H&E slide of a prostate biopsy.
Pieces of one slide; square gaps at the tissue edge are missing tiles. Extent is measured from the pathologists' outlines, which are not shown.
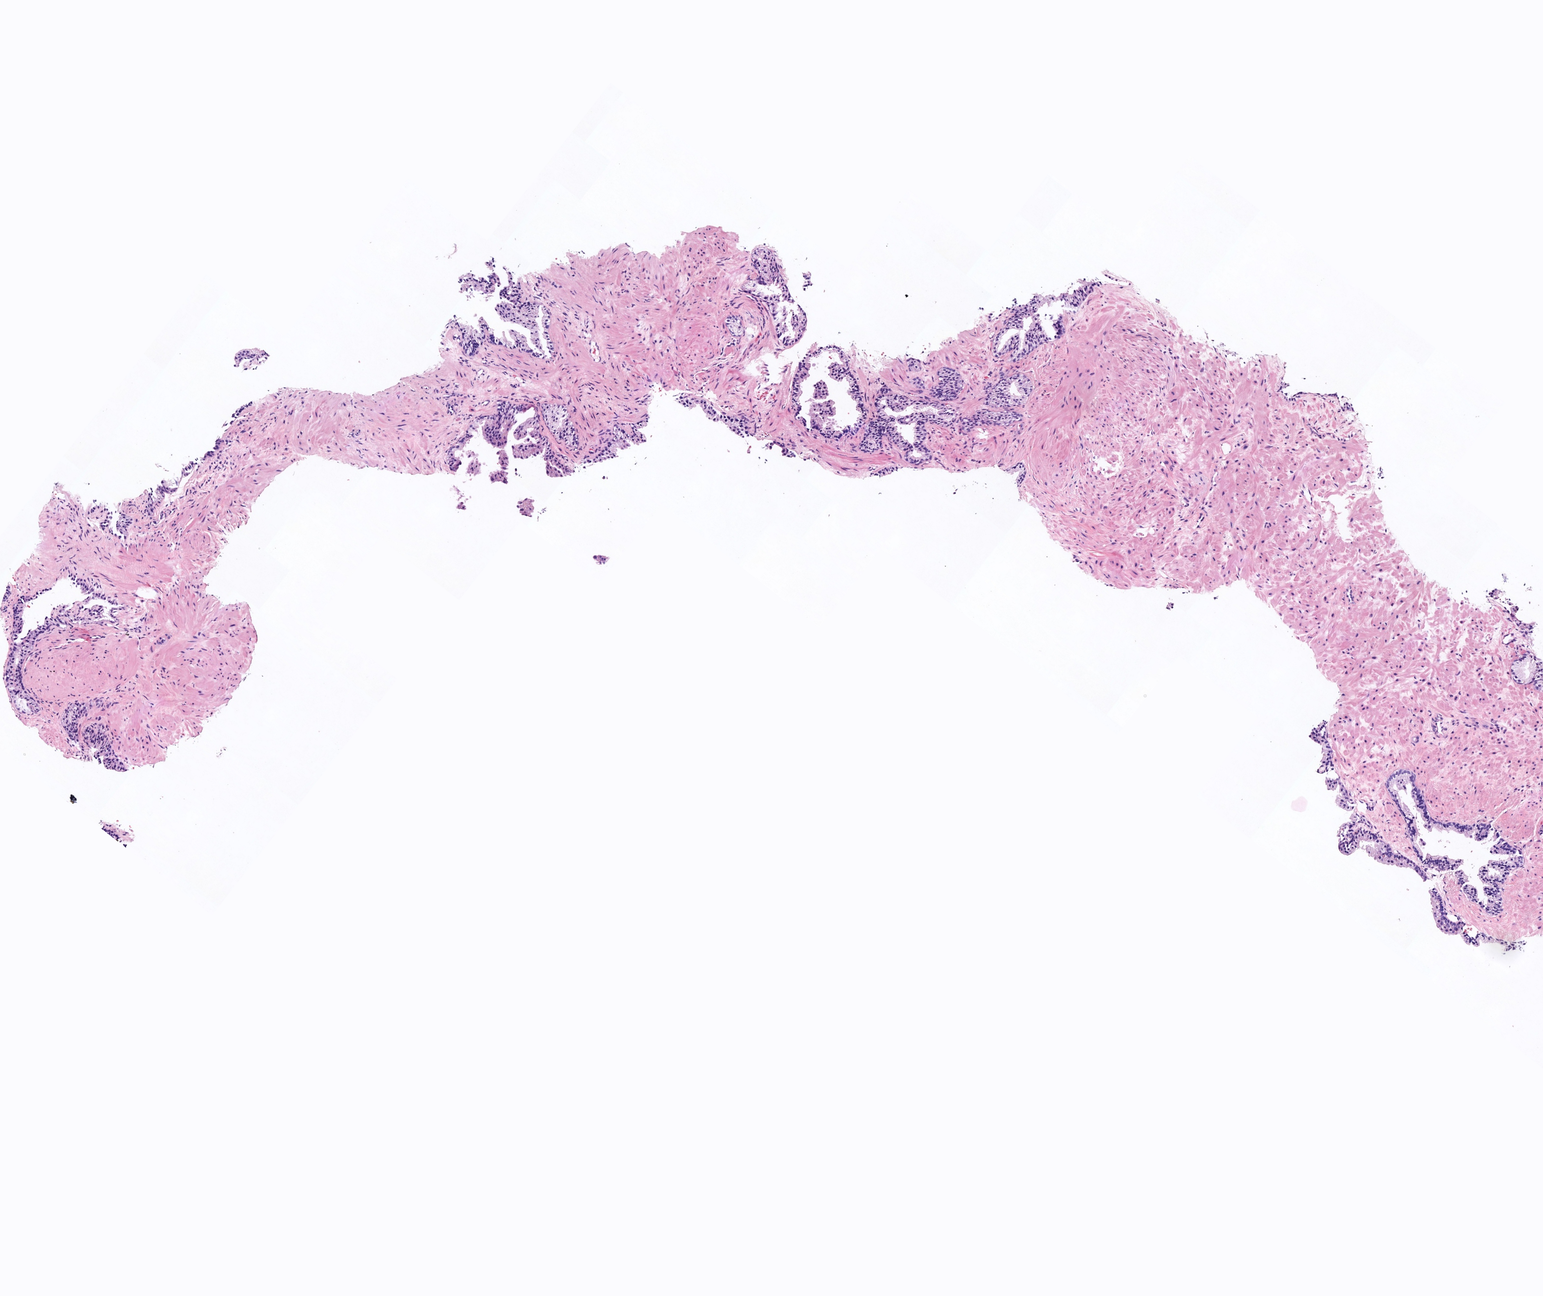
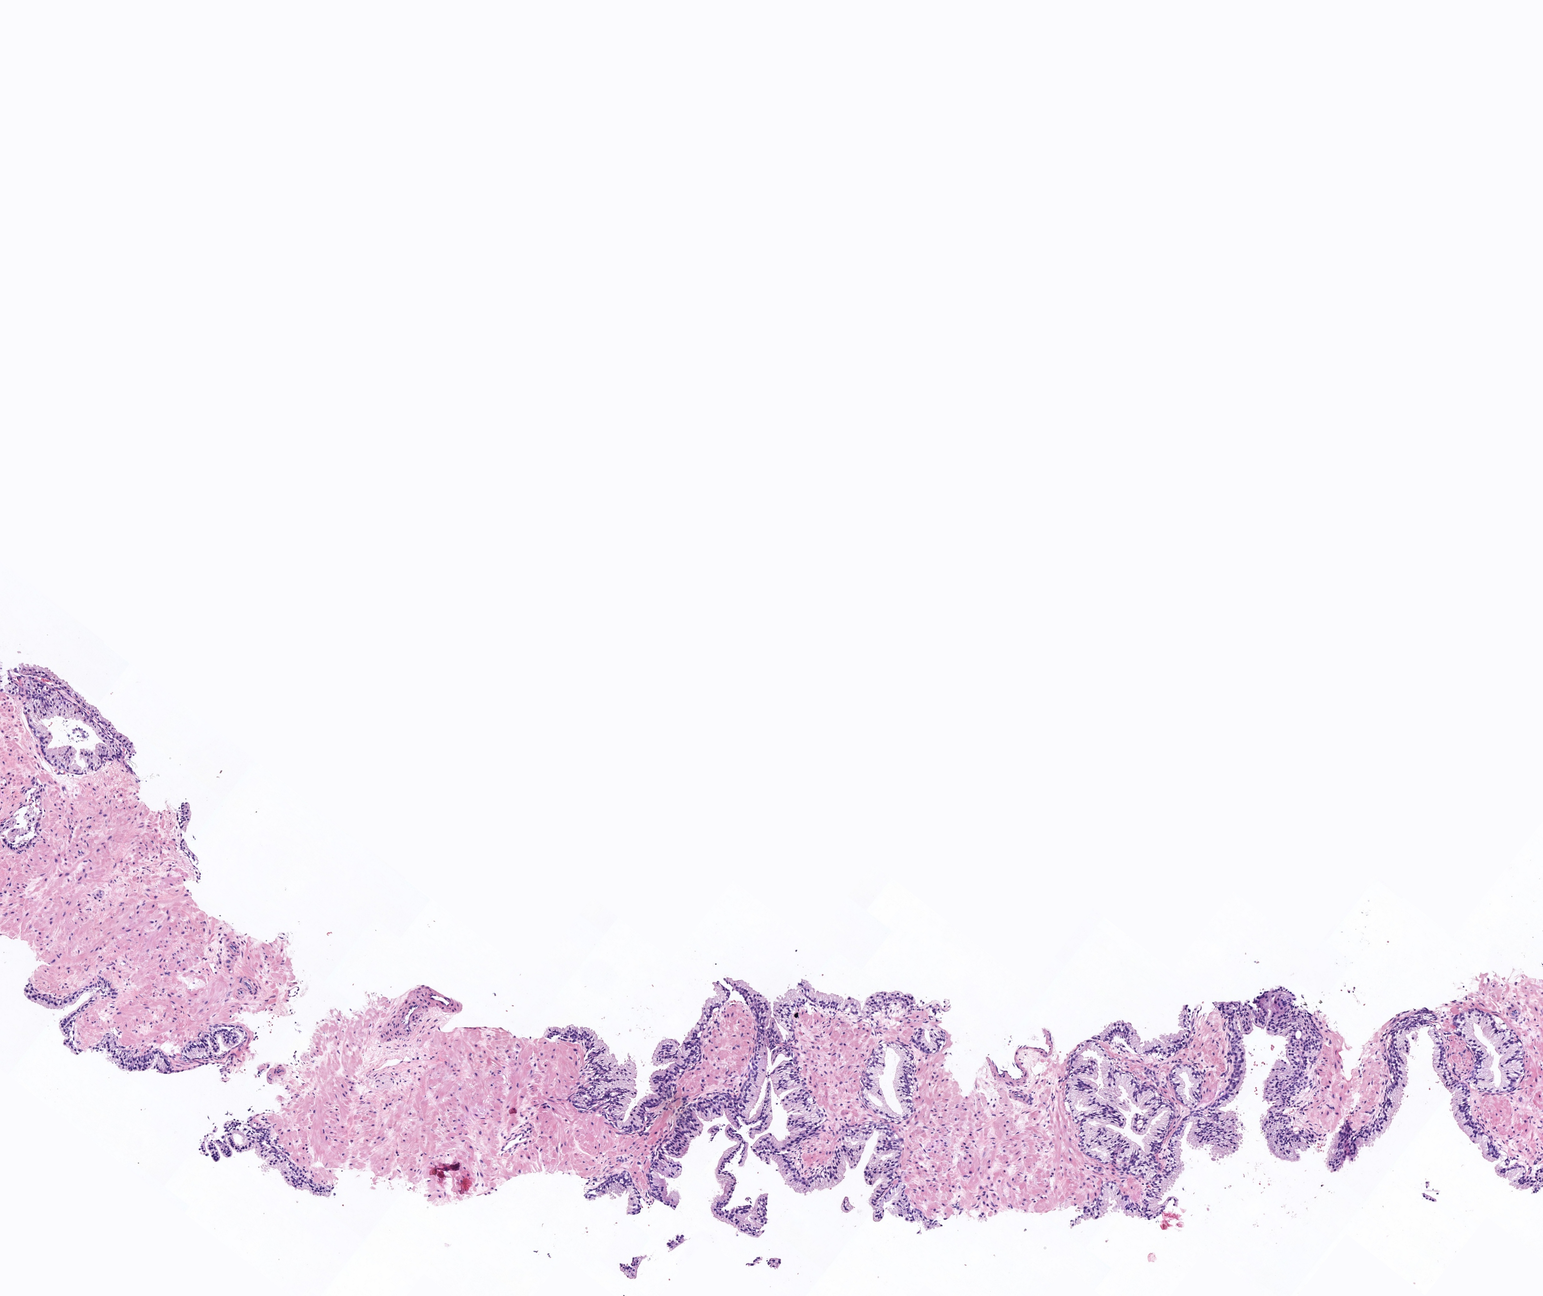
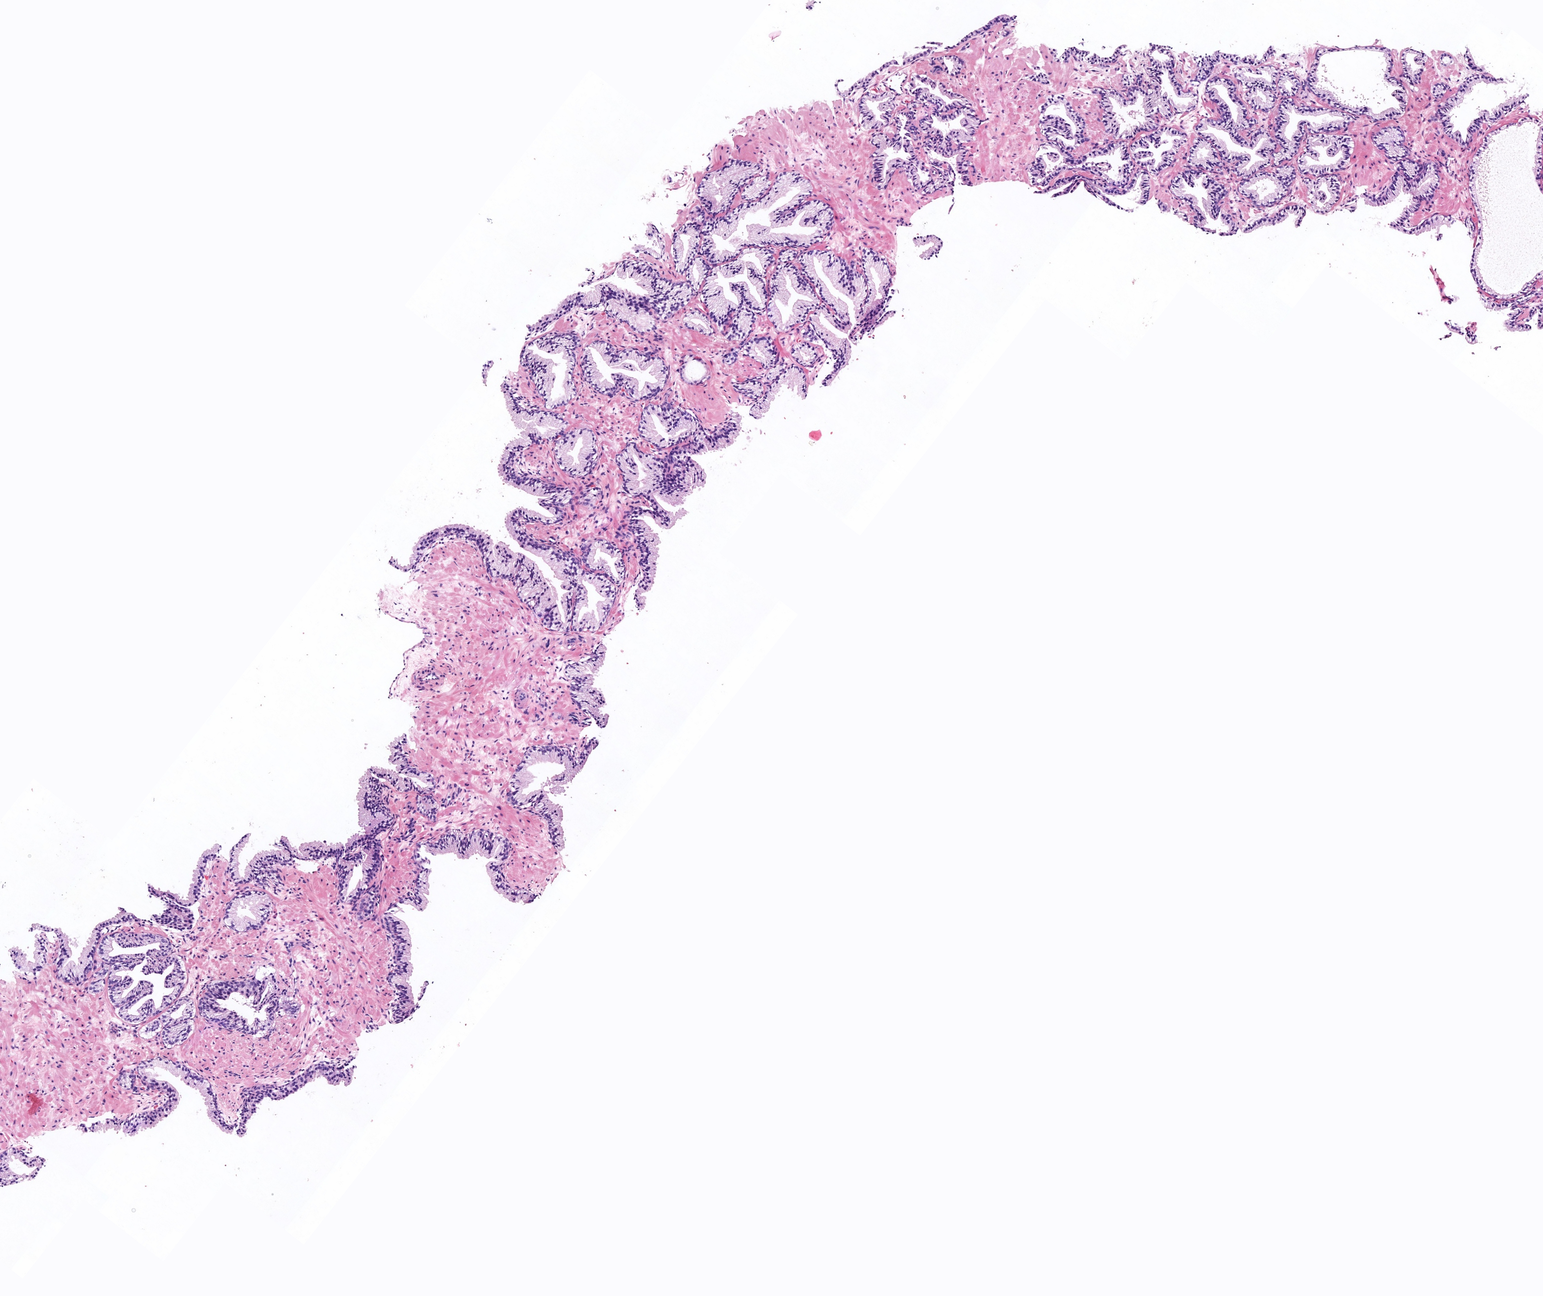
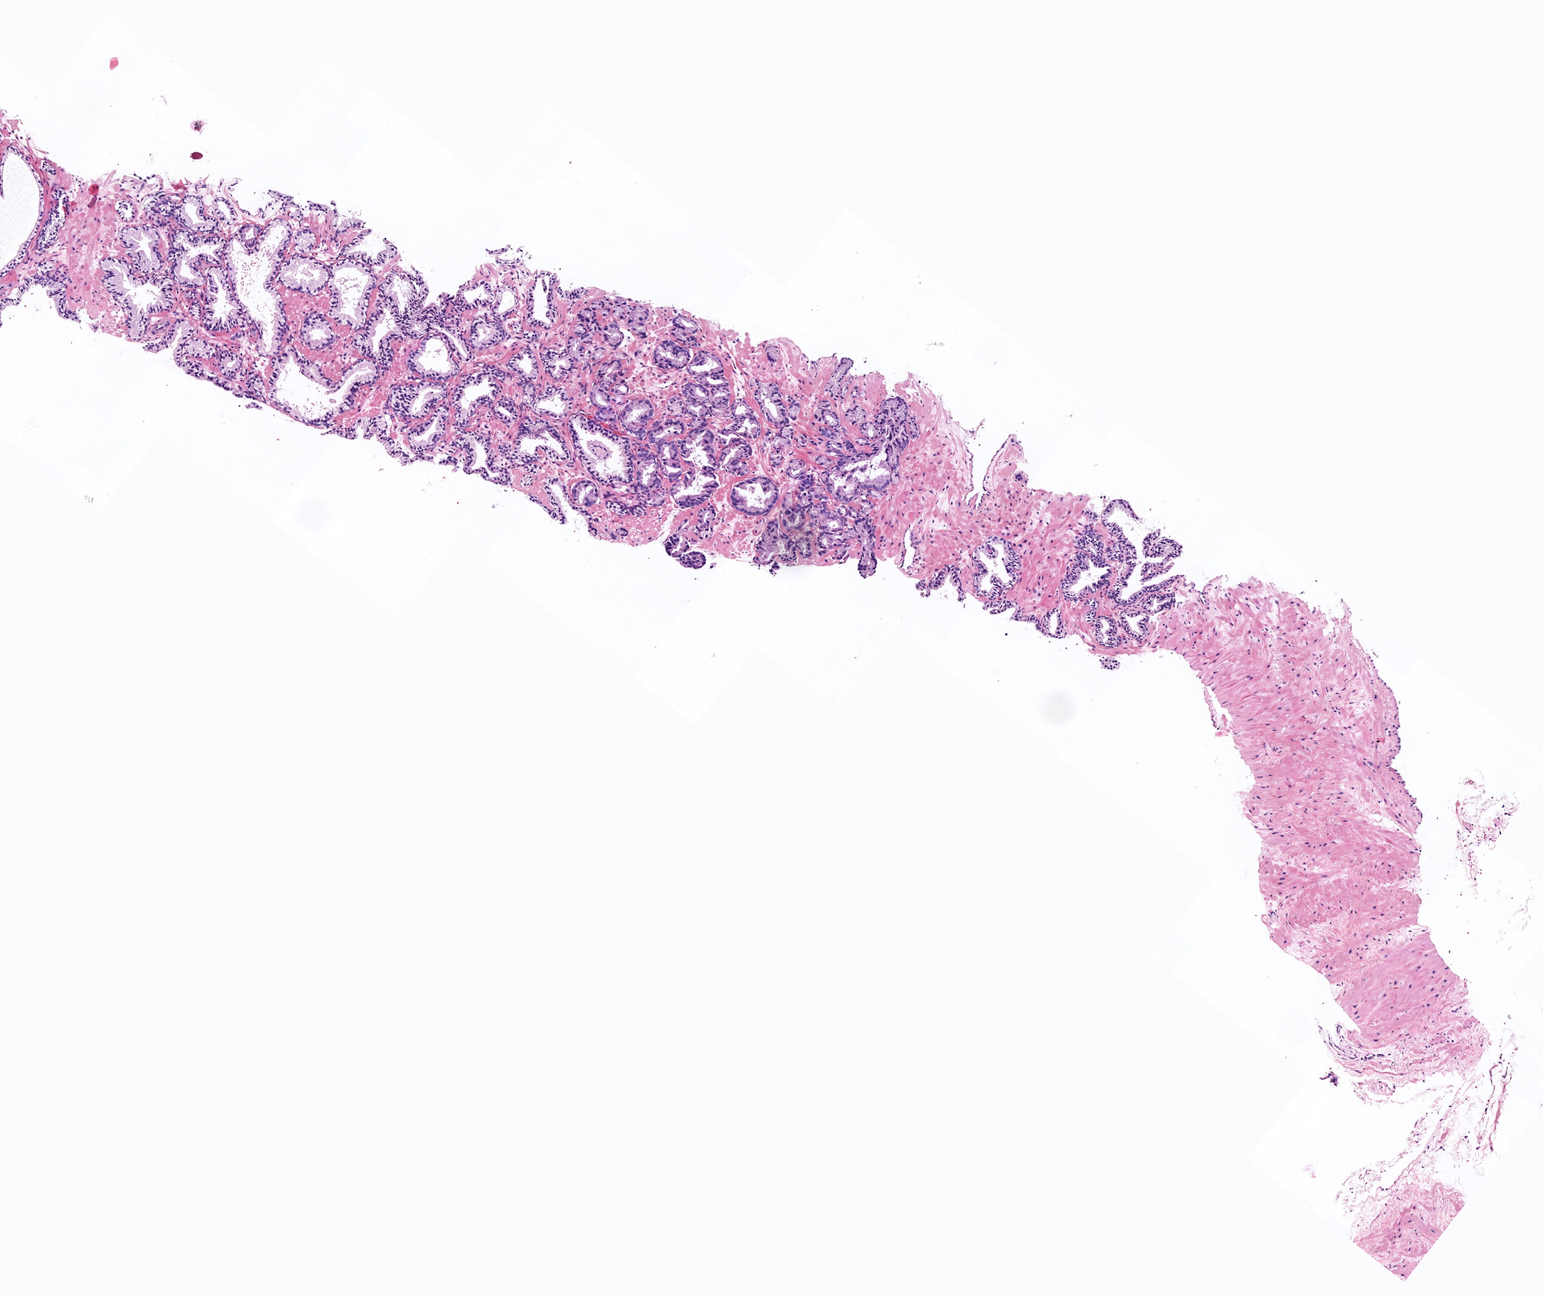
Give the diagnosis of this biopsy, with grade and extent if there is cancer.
Adenocarcinoma, Gleason score 3+4=7, grade group 2.
Carcinoma involves under 5% of the tissue.
Pattern 4 makes up about 20% of the tumor.